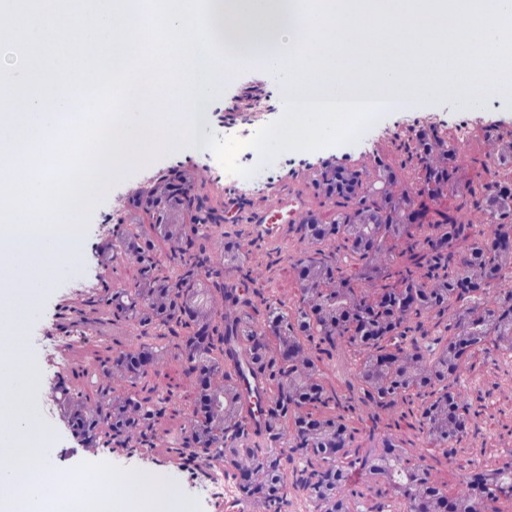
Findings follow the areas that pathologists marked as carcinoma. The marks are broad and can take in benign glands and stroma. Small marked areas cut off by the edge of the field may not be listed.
Prostate tissue from a needle core, H&E.
Diagnosis: adenocarcinoma of the prostate
Gleason pattern 5: about 85% of the tissue